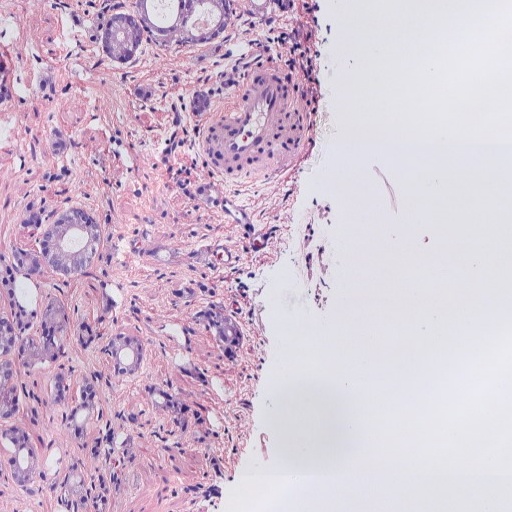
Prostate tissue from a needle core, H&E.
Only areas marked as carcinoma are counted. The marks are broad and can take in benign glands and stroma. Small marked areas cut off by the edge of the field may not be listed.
Diagnosis: adenocarcinoma
Gleason pattern 3: about 60% of the tissue